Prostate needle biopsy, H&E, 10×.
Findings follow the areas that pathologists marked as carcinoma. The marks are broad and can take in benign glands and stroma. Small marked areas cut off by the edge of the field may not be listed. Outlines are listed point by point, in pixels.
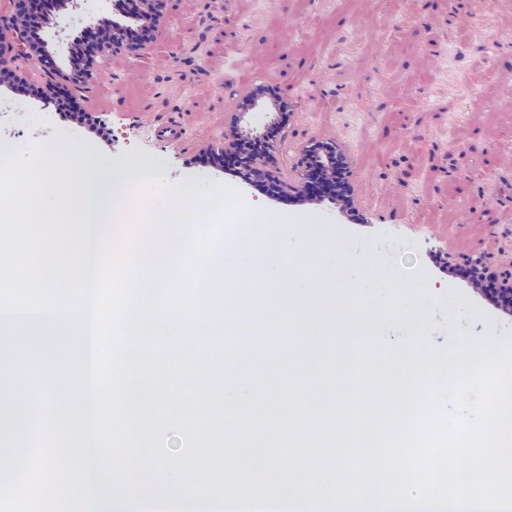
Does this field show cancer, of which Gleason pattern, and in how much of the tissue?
Benign prostatic tissue; no carcinoma.